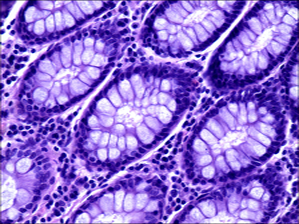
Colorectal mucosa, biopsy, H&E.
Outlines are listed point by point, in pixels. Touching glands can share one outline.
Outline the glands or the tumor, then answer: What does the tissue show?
Glands:
55,160 37,156 30,150 8,149 0,155 0,223 22,219 33,196 54,181
15,25 24,42 43,44 72,32 93,16 100,17 114,3 113,0 25,0
119,35 108,28 91,29 49,47 28,66 24,78 29,104 60,112 86,96 113,67 120,52
167,187 156,176 126,178 89,196 66,223 157,223
197,73 170,62 120,69 74,126 79,151 103,166 140,158 183,118 188,94 201,81
140,38 161,52 186,57 213,43 246,0 159,0 143,23
298,0 258,0 211,53 212,82 231,92 193,126 186,173 212,185 170,223 267,223 276,214 281,168 257,170 286,142 287,121 298,121
298,197 295,199 290,209 282,216 279,223 298,223
Normal colorectal mucosa.